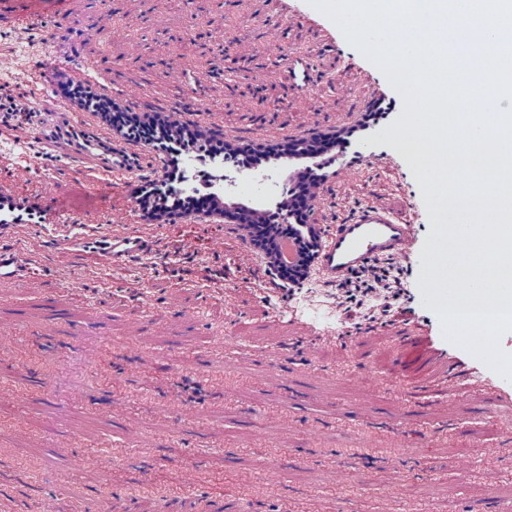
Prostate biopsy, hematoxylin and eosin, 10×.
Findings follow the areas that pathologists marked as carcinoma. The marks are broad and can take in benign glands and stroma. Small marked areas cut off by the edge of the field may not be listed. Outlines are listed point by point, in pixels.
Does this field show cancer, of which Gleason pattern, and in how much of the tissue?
No carcinoma. Benign prostate.